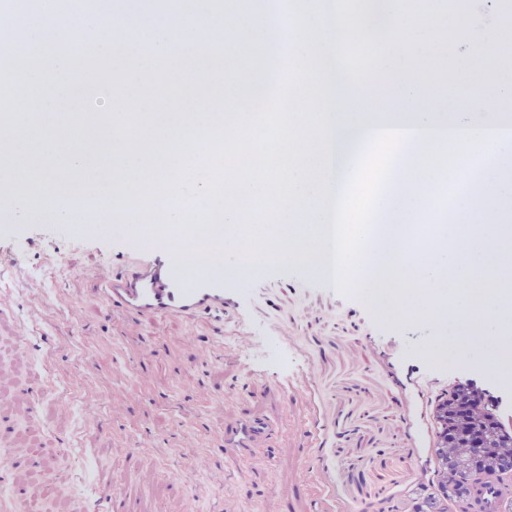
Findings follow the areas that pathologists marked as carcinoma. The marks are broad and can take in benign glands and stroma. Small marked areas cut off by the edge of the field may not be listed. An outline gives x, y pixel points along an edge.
Prostate needle biopsy, H&E, 10×.
Adenocarcinoma, Gleason pattern 4 in about 10% of the tissue.
Pattern 4:
442,385 434,408 438,468 433,482 404,499 396,511 511,511 511,419 488,404 454,396